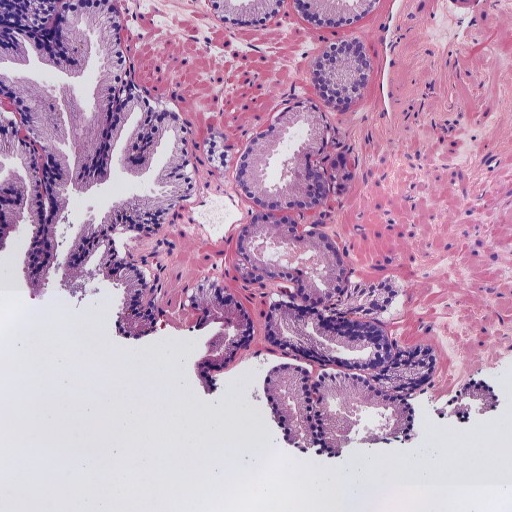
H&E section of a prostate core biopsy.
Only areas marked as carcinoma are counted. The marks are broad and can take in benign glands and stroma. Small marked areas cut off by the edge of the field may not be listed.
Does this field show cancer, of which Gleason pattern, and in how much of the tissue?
Yes: adenocarcinoma, Gleason pattern 3.
Pattern 3 in about 25% of the tissue.